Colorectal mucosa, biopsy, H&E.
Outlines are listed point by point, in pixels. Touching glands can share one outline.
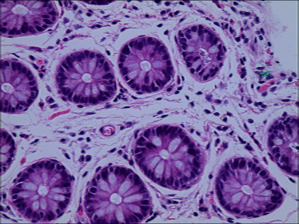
Findings: bland colorectal crypts without dysplasia.
Crypts:
0,35 13,37 33,34 51,26 57,17 53,0 0,0
1,59 0,111 21,113 37,94 35,79 29,70 16,59
0,129 0,175 9,167 11,163 14,142 8,133
56,160 38,161 15,178 11,194 23,215 36,220 54,219 62,214 68,202 70,185 68,174
63,57 56,78 59,90 66,99 97,104 112,97 115,80 102,55 82,51
87,183 84,206 91,223 140,223 143,216 151,214 151,196 142,180 128,168 107,166
144,35 125,43 119,55 121,75 137,93 155,91 173,75 165,45 156,38
146,130 137,140 134,157 150,179 172,189 184,189 199,180 205,161 198,144 179,127 162,124
192,25 180,30 175,40 194,78 204,82 215,77 224,59 224,46 211,28
216,178 216,190 226,211 239,217 254,217 279,206 284,191 258,160 232,158
285,112 270,128 267,146 269,155 284,172 298,174 298,117